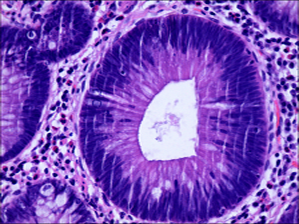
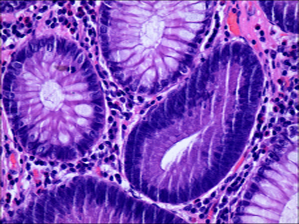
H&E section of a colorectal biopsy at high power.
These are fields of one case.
This is low-grade intraepithelial neoplasia.